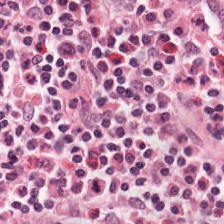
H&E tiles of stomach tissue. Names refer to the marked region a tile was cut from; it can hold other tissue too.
Tissue class: lymphocyte aggregate.